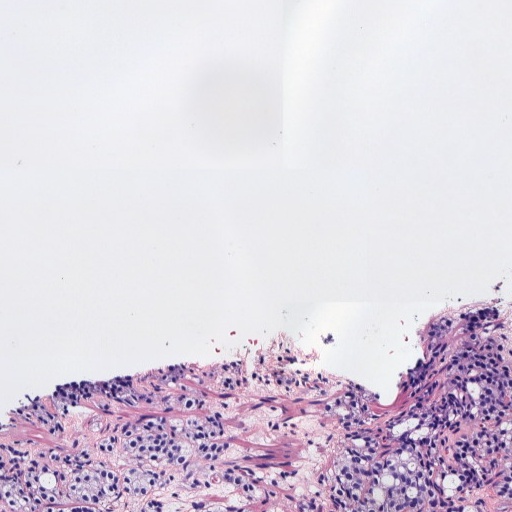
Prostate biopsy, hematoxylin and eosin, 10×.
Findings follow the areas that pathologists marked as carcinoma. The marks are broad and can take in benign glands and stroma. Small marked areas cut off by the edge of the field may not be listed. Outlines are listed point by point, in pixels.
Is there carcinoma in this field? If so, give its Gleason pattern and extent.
Yes: adenocarcinoma of the prostate, Gleason pattern 4.
Pattern 4 in about 85% of the tissue.
Pattern 4:
511,310 439,322 406,416 296,379 49,398 0,435 0,511 511,511